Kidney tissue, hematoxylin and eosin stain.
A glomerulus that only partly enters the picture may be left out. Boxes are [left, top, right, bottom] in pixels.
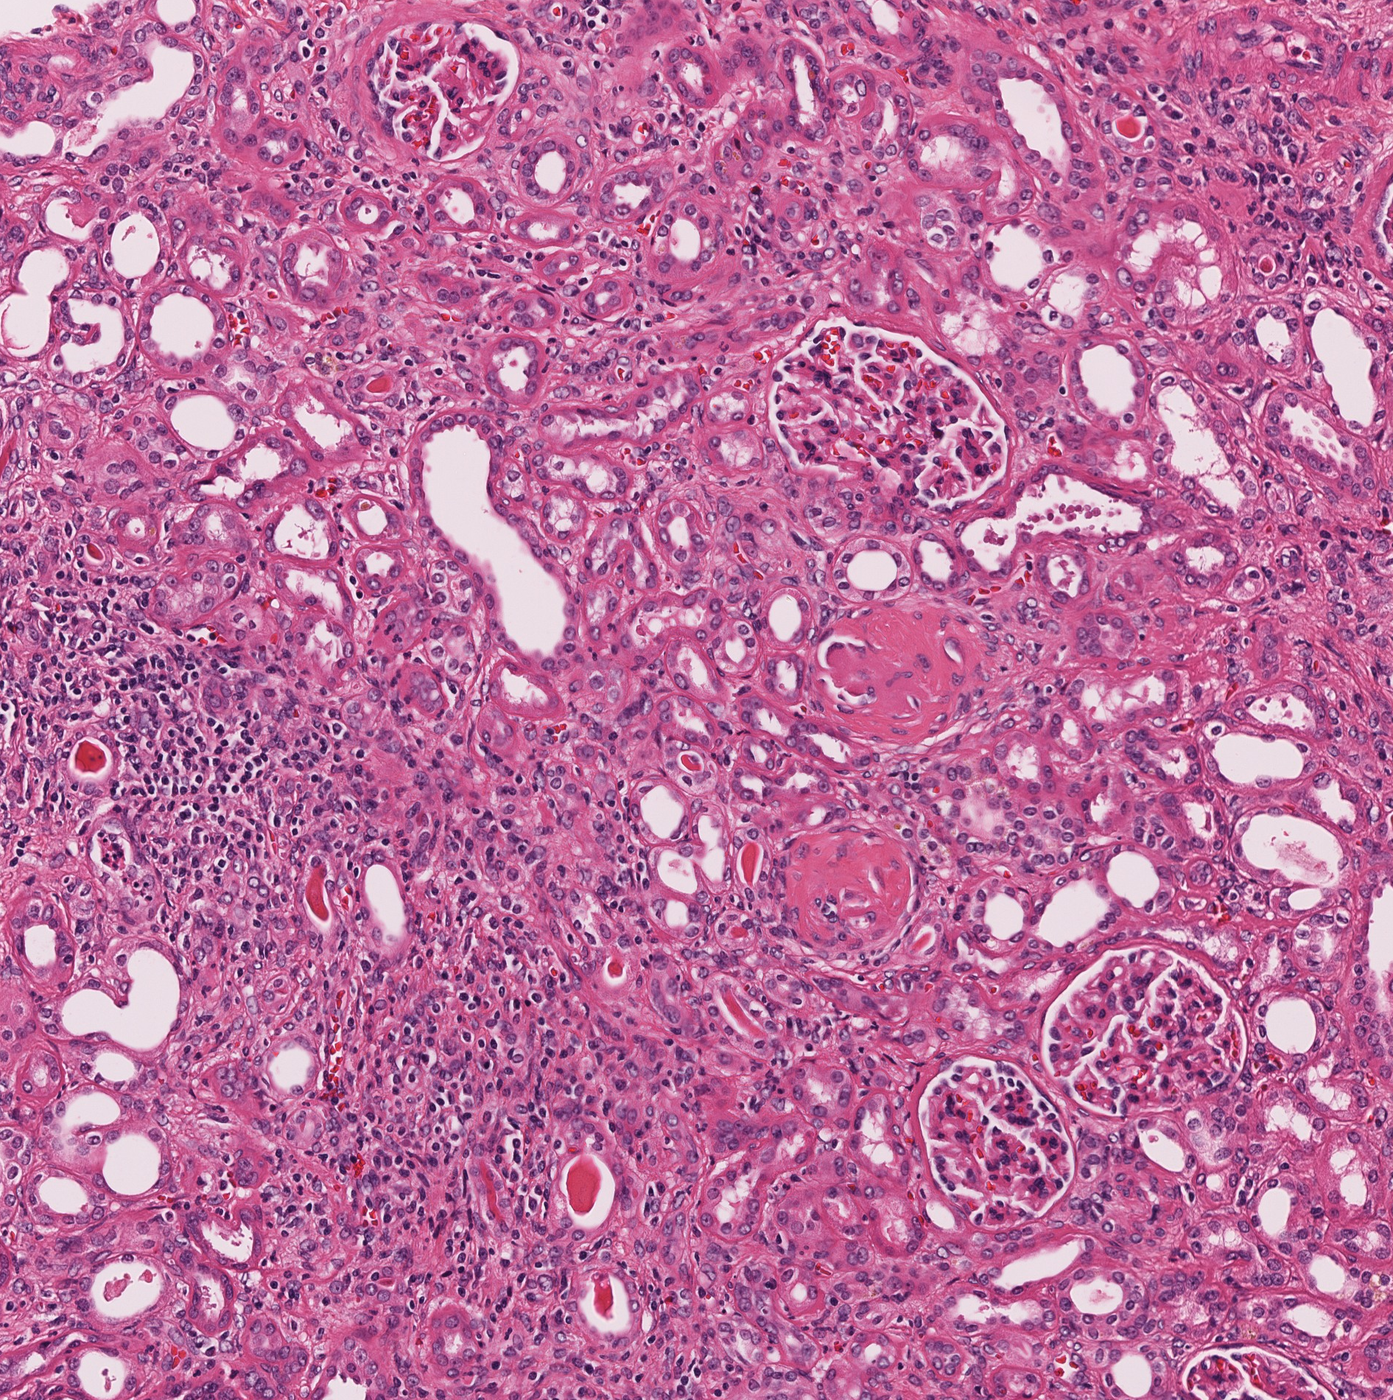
7 glomeruli: 5 normal and 2 sclerosed.
Normal:
- [348, 0, 548, 167] (cut by the edge)
- [761, 303, 1028, 507]
- [900, 1055, 1086, 1240]
- [1025, 935, 1265, 1128]
- [1186, 1322, 1370, 1399] (cut by the edge)
Sclerosed:
- [778, 818, 928, 968]
- [800, 592, 1012, 755]